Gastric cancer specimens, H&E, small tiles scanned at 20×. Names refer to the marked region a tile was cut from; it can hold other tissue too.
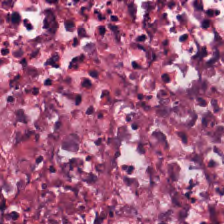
Tissue type: debris.
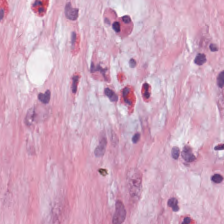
Tissue type: stroma.
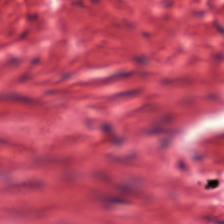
Tissue type: muscle.
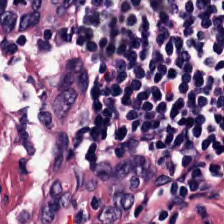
Tissue type: lymphocyte aggregate.
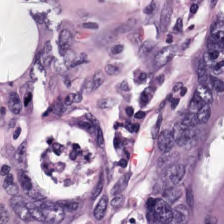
Tissue type: tumor epithelium.
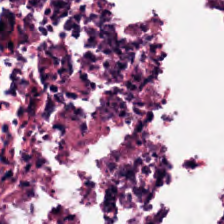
Tissue type: debris.